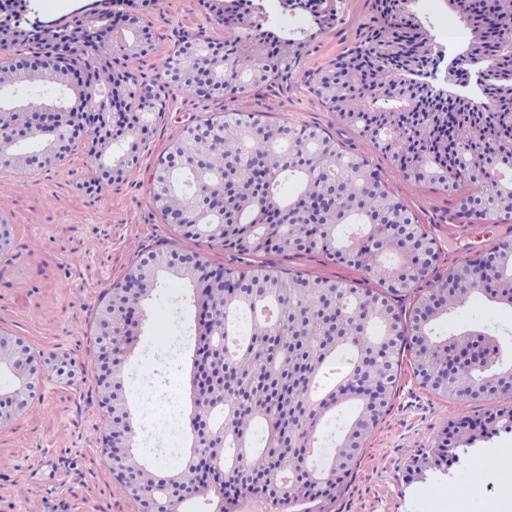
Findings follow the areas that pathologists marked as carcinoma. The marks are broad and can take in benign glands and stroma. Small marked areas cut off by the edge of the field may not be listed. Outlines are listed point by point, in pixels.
Prostate biopsy, hematoxylin and eosin, 10×.
Diagnosis: adenocarcinoma of the prostate
Gleason pattern 4: about 85% of the tissue
There is a cribriform component.
Pattern 4:
(0, 22) (0, 93) (69, 92) (0, 103) (0, 272) (20, 237) (10, 189) (63, 183) (95, 208) (130, 192) (140, 220) (88, 305) (85, 370) (0, 313) (0, 434) (85, 388) (91, 458) (127, 511) (341, 511) (405, 390) (430, 423) (401, 487) (511, 419) (500, 338) (435, 334) (471, 299) (511, 309) (511, 0) (440, 0) (460, 50) (422, 0) (334, 0) (339, 29) (311, 46) (233, 30) (194, 0) (156, 68) (174, 118) (151, 148) (174, 0) (33, 32)